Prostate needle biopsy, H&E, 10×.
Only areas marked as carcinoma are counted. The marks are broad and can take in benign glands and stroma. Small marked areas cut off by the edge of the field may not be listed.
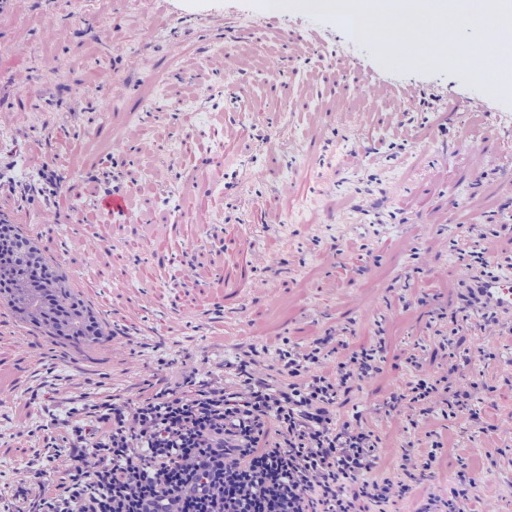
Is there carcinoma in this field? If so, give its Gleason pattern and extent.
Yes: adenocarcinoma, Gleason pattern 3.
Pattern 3 in about 5% of the tissue.